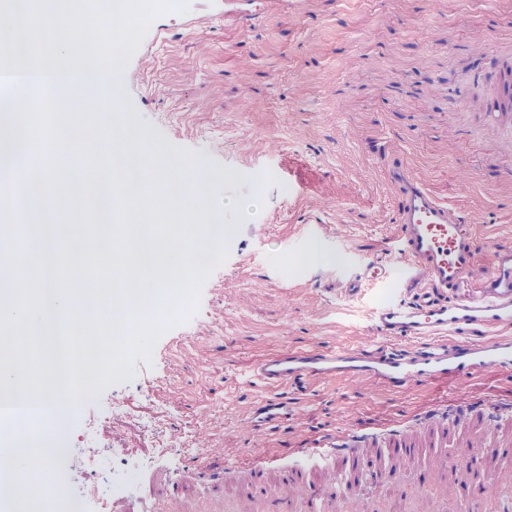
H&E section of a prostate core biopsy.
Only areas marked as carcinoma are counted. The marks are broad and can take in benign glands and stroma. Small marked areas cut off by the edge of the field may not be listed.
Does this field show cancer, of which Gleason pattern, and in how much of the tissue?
Benign prostatic tissue; no carcinoma.